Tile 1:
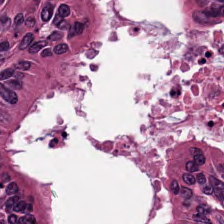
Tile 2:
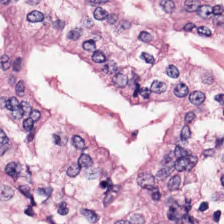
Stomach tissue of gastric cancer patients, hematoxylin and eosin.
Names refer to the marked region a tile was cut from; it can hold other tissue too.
Tile 1: tumor epithelium.
Tile 2: tumor epithelium.